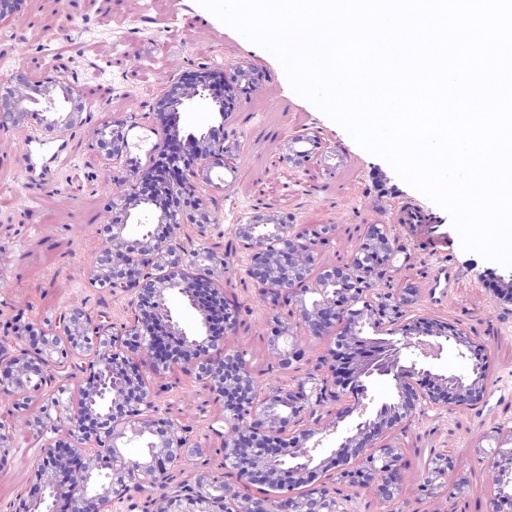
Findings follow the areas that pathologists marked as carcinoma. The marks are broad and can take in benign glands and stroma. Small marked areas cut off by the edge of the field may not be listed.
H&E section of a prostate core biopsy.
Adenocarcinoma of the prostate, Gleason pattern 4 in about 5% of the tissue.